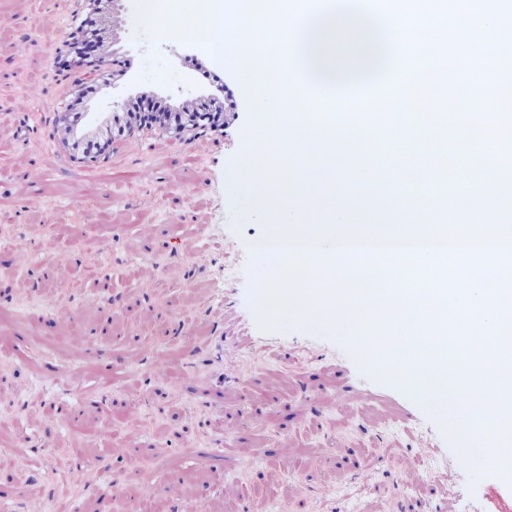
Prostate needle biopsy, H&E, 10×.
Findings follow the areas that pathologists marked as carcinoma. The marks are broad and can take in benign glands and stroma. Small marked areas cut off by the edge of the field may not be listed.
No carcinoma. Benign prostate.